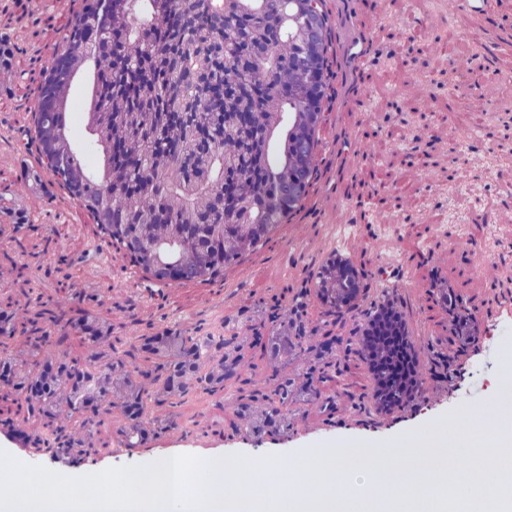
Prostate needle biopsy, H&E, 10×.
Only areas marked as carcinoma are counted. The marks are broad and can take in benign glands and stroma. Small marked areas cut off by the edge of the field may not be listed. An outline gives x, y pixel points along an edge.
Diagnosis: adenocarcinoma of the prostate
Gleason pattern 4: about 30% of the tissue
Gleason pattern 5: about 20% of the tissue
Cribriform glands are present.
Pattern 4:
88,0 43,82 49,173 158,285 227,272 305,189 324,120 320,10 312,0
Pattern 5:
346,332 330,324 309,326 303,291 287,299 248,295 245,303 191,333 175,326 141,334 131,352 114,362 109,324 93,309 71,318 70,330 82,344 78,354 59,357 49,354 57,337 54,324 30,322 24,328 21,309 0,303 0,391 49,406 56,423 52,449 72,471 109,455 109,443 124,455 158,447 182,432 186,403 217,393 233,396 230,428 248,445 289,441 309,428 311,418 332,412 320,377 343,351
28,155 17,155 10,179 0,182 0,243 13,241 25,232 34,220 35,207 62,201